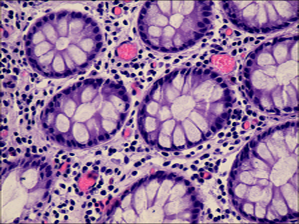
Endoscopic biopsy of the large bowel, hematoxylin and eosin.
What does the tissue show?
Normal mucosa.